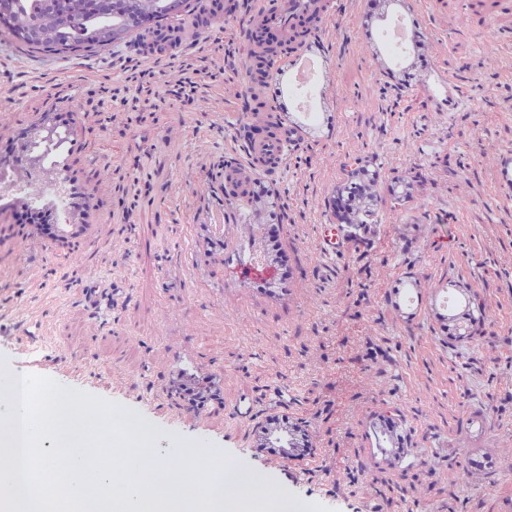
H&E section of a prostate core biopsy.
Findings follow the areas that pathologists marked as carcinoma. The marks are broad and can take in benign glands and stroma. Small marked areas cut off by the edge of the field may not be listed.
Adenocarcinoma of the prostate, Gleason pattern 3 in about 10% and pattern 4 in about 10% of the tissue.